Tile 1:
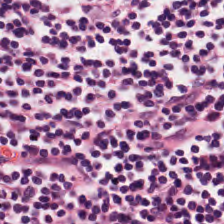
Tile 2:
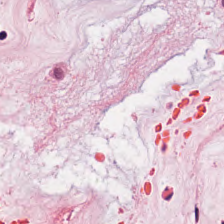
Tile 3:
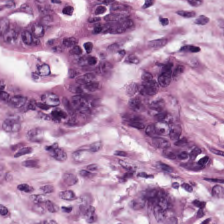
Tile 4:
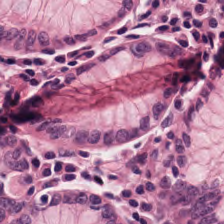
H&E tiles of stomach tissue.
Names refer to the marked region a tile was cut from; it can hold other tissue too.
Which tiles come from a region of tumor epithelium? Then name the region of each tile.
Tile 3.
Tile 1: lymphocyte aggregate.
Tile 2: mucus.
Tile 3: tumor epithelium.
Tile 4: normal mucosa.